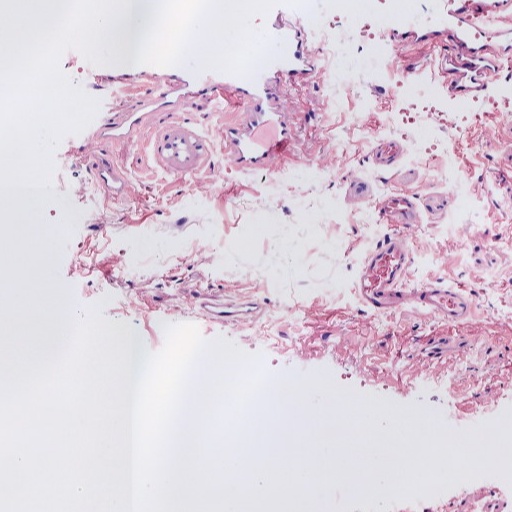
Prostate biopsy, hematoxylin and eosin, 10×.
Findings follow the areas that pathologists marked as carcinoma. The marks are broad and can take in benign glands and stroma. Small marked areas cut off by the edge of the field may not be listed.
Benign prostatic tissue; no carcinoma.